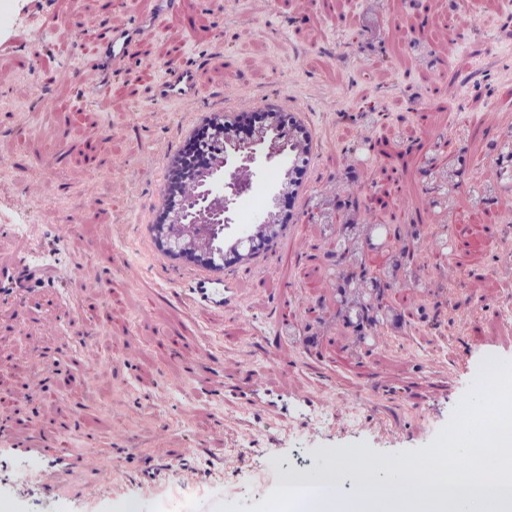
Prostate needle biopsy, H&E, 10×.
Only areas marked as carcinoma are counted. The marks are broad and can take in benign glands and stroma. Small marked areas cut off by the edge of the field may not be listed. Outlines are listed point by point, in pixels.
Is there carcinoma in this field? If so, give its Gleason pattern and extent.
Yes: adenocarcinoma, Gleason pattern 5.
Pattern 5 in about 10% of the tissue.
Pattern 5:
365,113 359,129 348,141 348,149 342,159 344,167 336,180 335,200 331,204 324,204 317,215 323,240 329,242 323,249 322,256 340,311 336,313 325,293 321,292 316,298 319,319 308,322 303,328 290,323 284,325 284,335 288,344 306,354 320,353 330,329 339,322 362,350 370,352 380,347 380,336 376,328 378,326 404,332 408,325 404,314 407,308 414,309 420,323 428,324 432,320 432,315 421,304 396,305 388,302 385,297 385,292 394,287 404,291 401,282 402,269 421,293 427,293 427,284 411,263 410,246 405,232 399,225 396,227 394,254 390,248 390,231 382,221 370,221 361,235 356,223 360,216 360,201 356,191 360,174 355,149 360,145 367,148 376,128 384,132 395,146 406,148 405,135 390,135 383,131 377,124 375,114
388,0 364,0 359,17 359,23 361,27 370,34 370,38 363,44 362,43 355,50 354,49 348,53 340,55 334,54 321,46 315,46 314,48 317,54 335,66 347,68 363,58 375,55 377,53 379,43 386,34 387,23 391,10
464,125 457,129 451,143 452,145 443,150 442,147 448,138 447,134 442,132 435,136 430,142 428,152 416,170 423,178 420,187 421,191 430,204 434,218 439,223 433,238 433,244 443,258 450,258 455,253 455,247 449,238 449,232 457,212 467,210 474,213 481,207 490,207 500,202 500,197 488,177 484,179 481,178 475,186 470,187 469,193 467,194 469,200 464,207 458,203 458,199 451,193 461,189 464,180 463,172 466,168 466,156 471,142 470,128